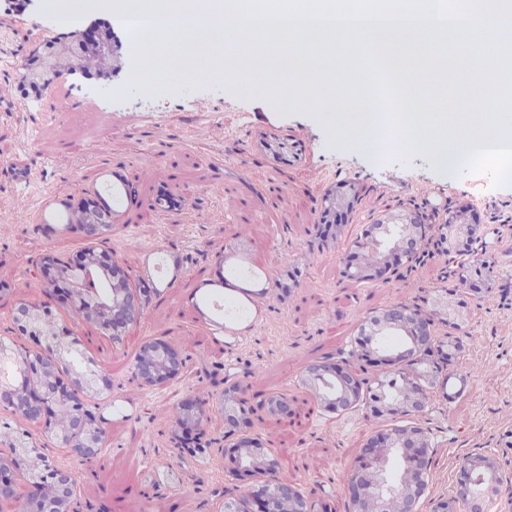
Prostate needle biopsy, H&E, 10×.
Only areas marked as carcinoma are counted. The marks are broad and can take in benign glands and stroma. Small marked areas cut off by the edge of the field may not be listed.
Adenocarcinoma, Gleason pattern 3 in about 85% of the tissue.